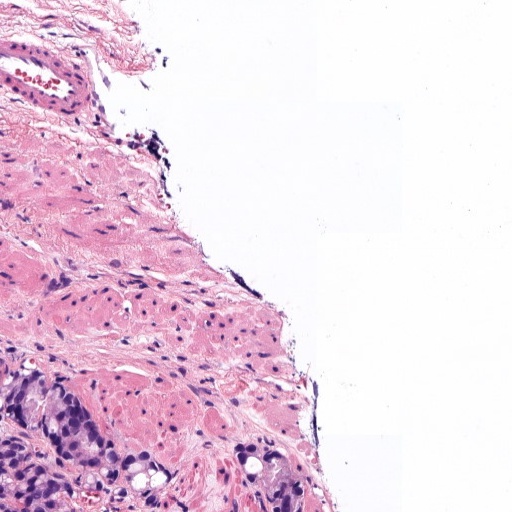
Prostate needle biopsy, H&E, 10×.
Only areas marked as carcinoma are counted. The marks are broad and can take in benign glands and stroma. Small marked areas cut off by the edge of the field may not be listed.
Diagnosis: adenocarcinoma
Gleason pattern 4: about 15% of the tissue